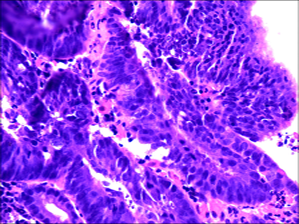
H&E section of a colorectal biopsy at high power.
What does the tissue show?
Adenocarcinoma.